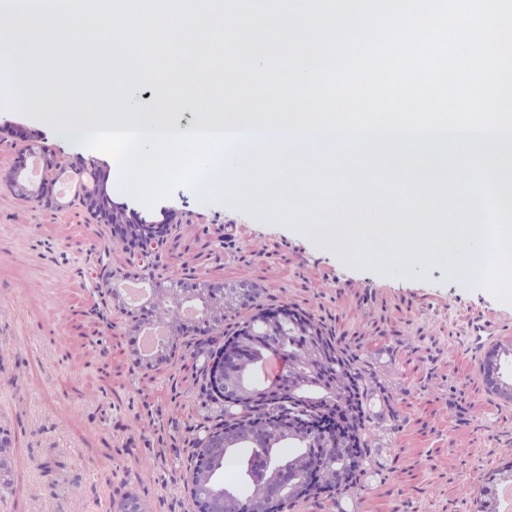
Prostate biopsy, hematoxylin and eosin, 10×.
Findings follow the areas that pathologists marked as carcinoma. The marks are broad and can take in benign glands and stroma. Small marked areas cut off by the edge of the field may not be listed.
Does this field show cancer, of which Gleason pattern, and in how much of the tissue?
Yes: prostatic adenocarcinoma, Gleason patterns 4 and 3.
Pattern 4 in about 5% and pattern 3 in under 5% of the tissue.
No cribriform glands.